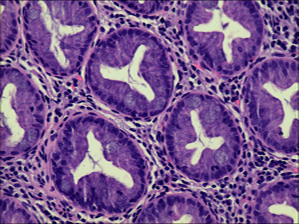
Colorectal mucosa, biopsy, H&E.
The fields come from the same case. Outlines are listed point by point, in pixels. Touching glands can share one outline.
Epithelium in the picture above:
12,0 0,0 0,53 8,51 16,39 16,16
0,65 0,155 14,155 29,149 40,136 43,107 26,76
0,196 0,223 35,223 25,210 11,197
27,0 23,8 24,33 31,53 53,73 74,73 95,31 94,13 83,0
69,120 58,139 60,150 49,154 56,188 84,209 124,210 143,189 144,165 138,150 101,118
109,34 88,64 87,79 94,92 133,116 161,111 171,95 174,77 159,39 132,29
118,1 122,4 136,9 139,12 149,13 155,9 162,8 169,0 118,0
135,223 217,223 198,203 175,196 157,199 142,210
193,93 178,102 165,127 165,139 178,168 196,181 208,181 232,169 242,143 220,102
192,0 186,12 188,40 210,66 229,74 258,52 262,20 250,0
269,59 255,68 247,81 245,100 249,116 269,146 277,151 297,151 298,61
298,181 279,182 259,193 256,197 254,223 298,223
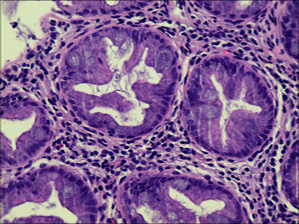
Epithelium in the picture above:
18,94 0,98 0,164 31,156 48,138 49,120 41,106
96,200 77,174 51,166 0,186 0,223 95,223
54,0 64,13 82,16 137,9 153,0
101,29 66,54 62,88 90,125 113,136 147,132 162,120 177,79 172,51 145,30
120,190 127,223 244,223 232,195 207,180 158,173
215,56 195,69 188,81 184,120 204,148 240,157 265,139 272,102 251,69
193,0 202,9 231,18 248,17 267,3 267,0
287,0 288,9 282,18 284,36 281,41 286,52 298,61 298,0
298,140 293,144 290,157 283,169 286,181 286,198 296,208 298,208
Impression: serrated adenoma.